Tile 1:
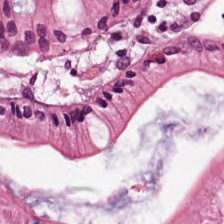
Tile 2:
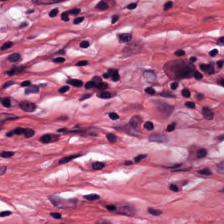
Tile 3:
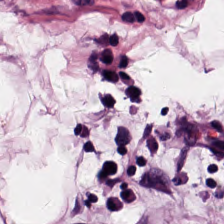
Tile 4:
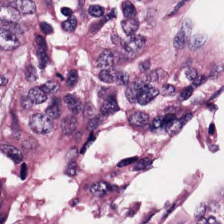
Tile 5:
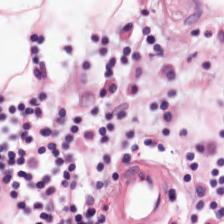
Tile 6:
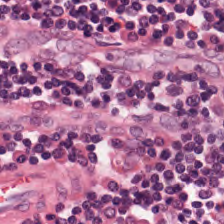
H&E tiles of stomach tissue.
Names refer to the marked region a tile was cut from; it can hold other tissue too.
Tile 1: normal gastric mucosa.
Tile 2: stroma.
Tile 3: mucin.
Tile 4: tumor epithelium.
Tile 5: lymphocyte aggregate.
Tile 6: lymphocyte aggregate.